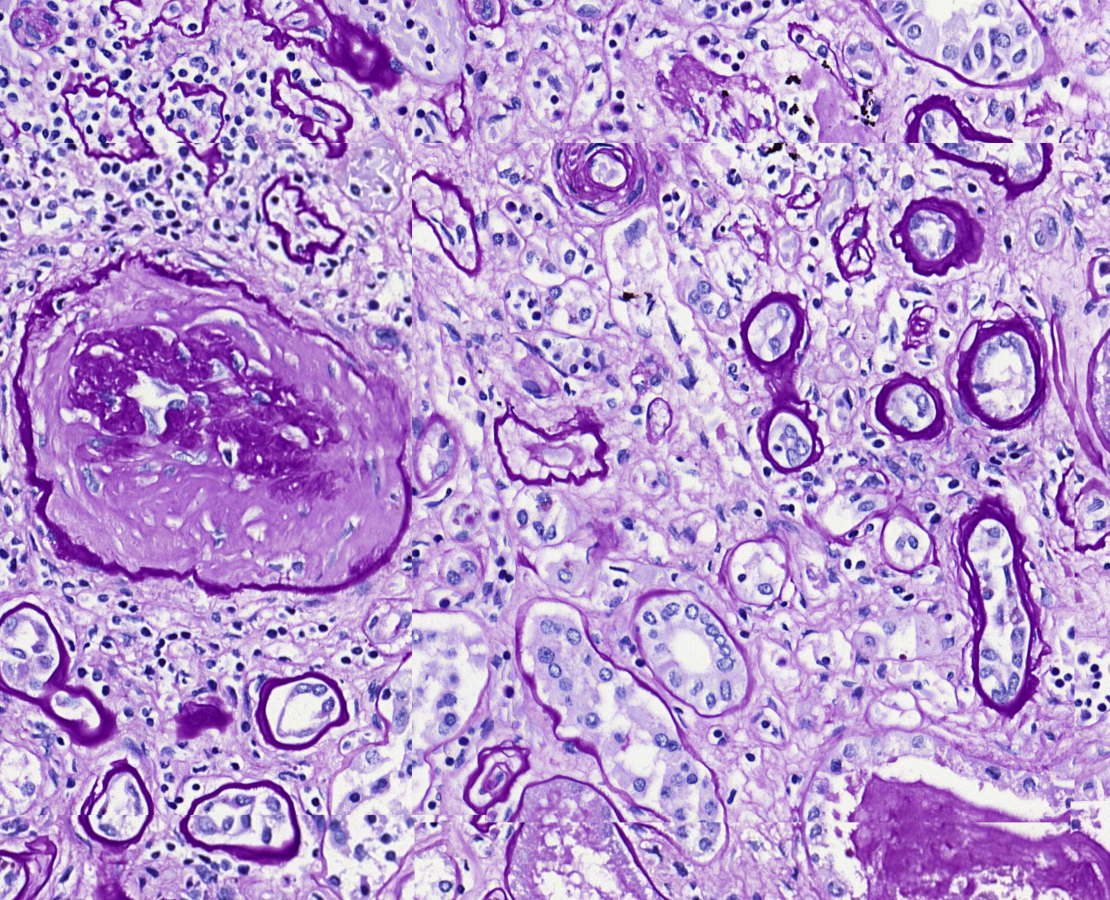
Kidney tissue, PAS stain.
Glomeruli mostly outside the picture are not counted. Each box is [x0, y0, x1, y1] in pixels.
2 glomeruli, all sclerosed.
Sclerosed:
- [0, 271, 420, 600] (cut by the edge)
- [765, 718, 1109, 899] (cut by the edge)